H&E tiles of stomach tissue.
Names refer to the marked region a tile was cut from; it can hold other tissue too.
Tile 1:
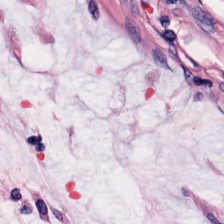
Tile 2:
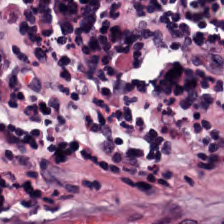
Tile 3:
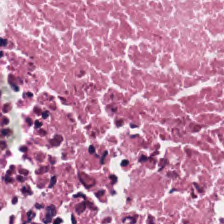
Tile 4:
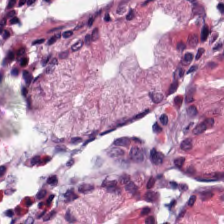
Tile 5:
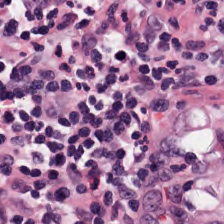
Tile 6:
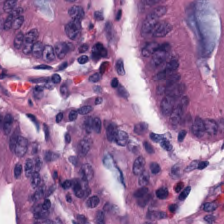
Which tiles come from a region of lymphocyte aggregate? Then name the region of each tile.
Tiles 2 and 5.
Tile 1: mucin.
Tile 2: lymphocyte aggregate.
Tile 3: debris.
Tile 4: normal gastric mucosa.
Tile 5: lymphocyte aggregate.
Tile 6: tumor epithelium.